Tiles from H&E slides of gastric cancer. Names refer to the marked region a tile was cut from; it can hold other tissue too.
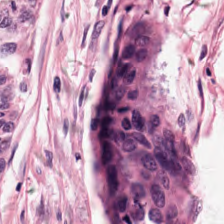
Tissue type: tumor epithelium.
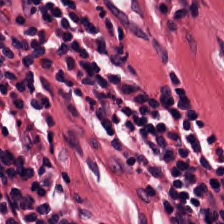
Tissue type: lymphocyte aggregate.
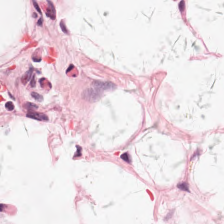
Tissue type: adipose tissue.
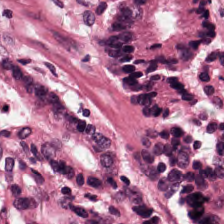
Tissue type: tumor epithelium.
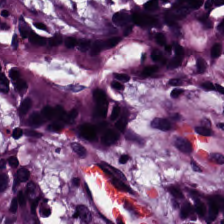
Tissue type: tumor epithelium.
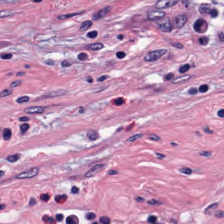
Tissue type: stroma.
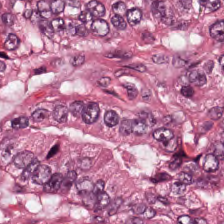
Tissue type: tumor epithelium.
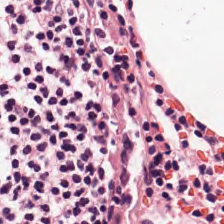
Tissue type: lymphocyte aggregate.